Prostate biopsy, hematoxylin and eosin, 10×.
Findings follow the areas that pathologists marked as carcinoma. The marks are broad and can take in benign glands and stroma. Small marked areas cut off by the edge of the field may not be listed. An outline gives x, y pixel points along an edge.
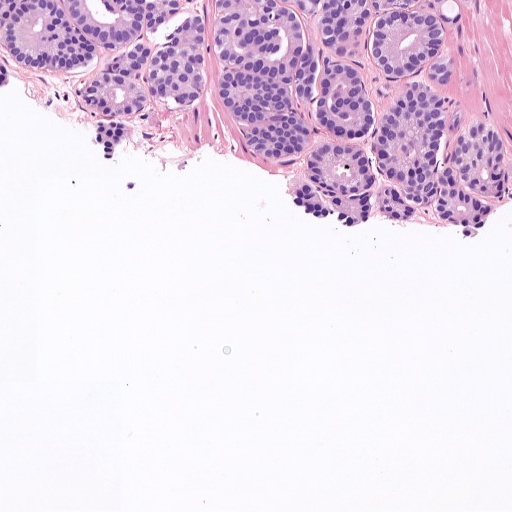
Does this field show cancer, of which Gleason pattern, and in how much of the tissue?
Yes: adenocarcinoma, Gleason patterns 3 and 4.
Pattern 3 in about 10% and pattern 4 in about 10% of the tissue.
Pattern 3:
81,100 87,108 103,116 123,117 135,114 147,102 147,96 134,82 119,73 106,71 93,79
307,156 305,168 309,175 345,194 359,194 374,185 368,158 359,149 323,144
391,8 375,19 372,58 389,77 408,77 439,55 446,38 443,26 433,15 423,10
Pattern 4:
2,27 2,40 8,57 22,67 72,72 88,66 97,53 87,36 70,22 64,8 54,0 21,1
322,48 342,61 365,62 364,31 369,17 376,10 398,4 410,5 414,9 435,9 440,0 322,0 319,20